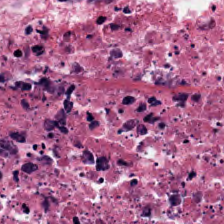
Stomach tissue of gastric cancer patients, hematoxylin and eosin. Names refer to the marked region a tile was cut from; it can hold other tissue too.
Region of debris.
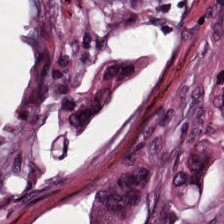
Region of tumor epithelium.
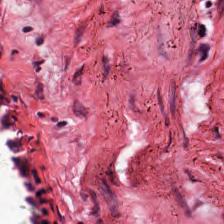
Region of stroma.
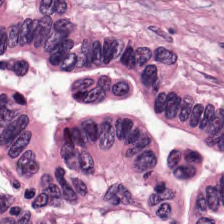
Region of tumor epithelium.
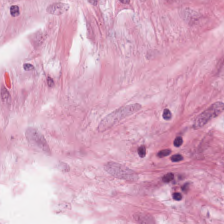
Region of stroma.
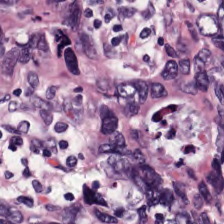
Region of tumor epithelium.